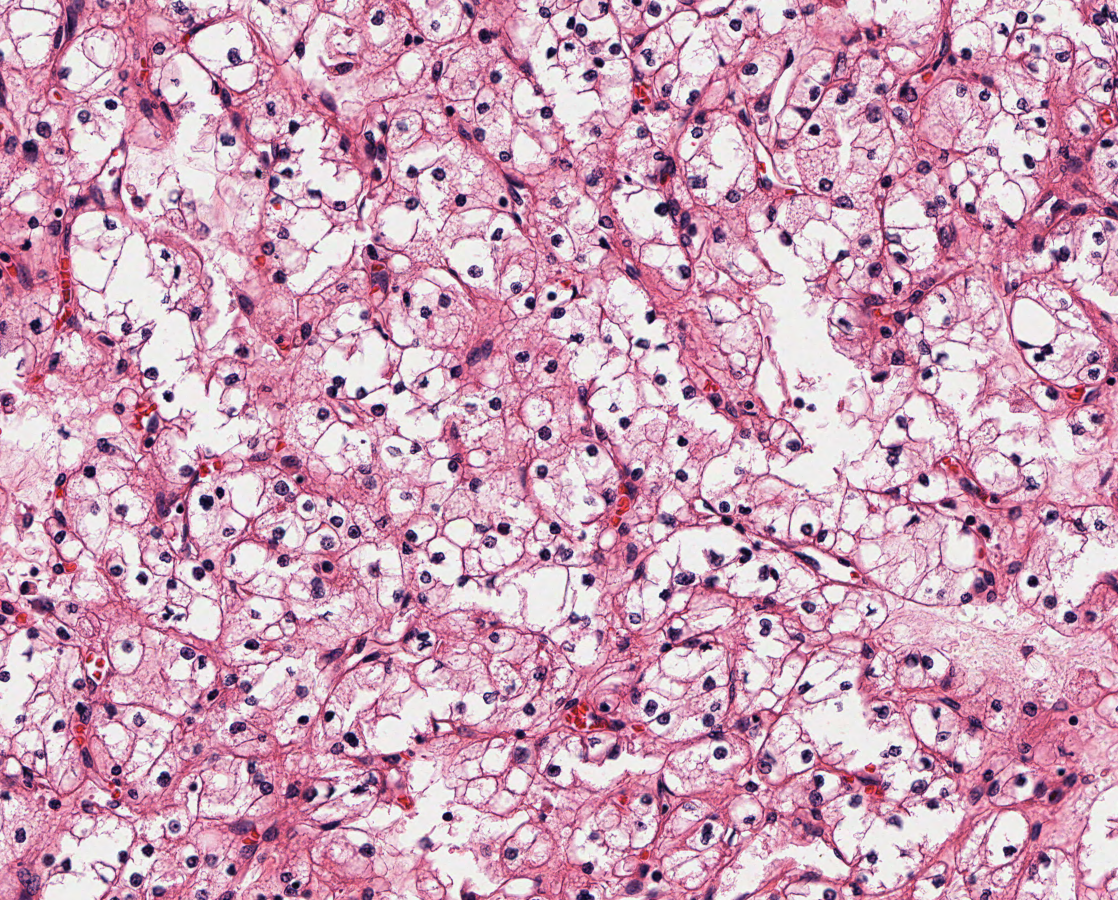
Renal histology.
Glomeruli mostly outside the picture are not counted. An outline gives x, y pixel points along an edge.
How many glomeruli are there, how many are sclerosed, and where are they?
This field holds no glomerulus.